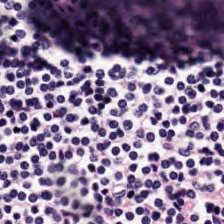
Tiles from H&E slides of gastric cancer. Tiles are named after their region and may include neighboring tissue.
Tissue class: lymphocyte aggregate.
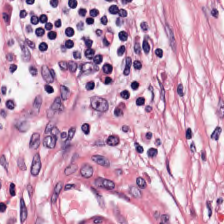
Tissue class: lymphocyte aggregate.